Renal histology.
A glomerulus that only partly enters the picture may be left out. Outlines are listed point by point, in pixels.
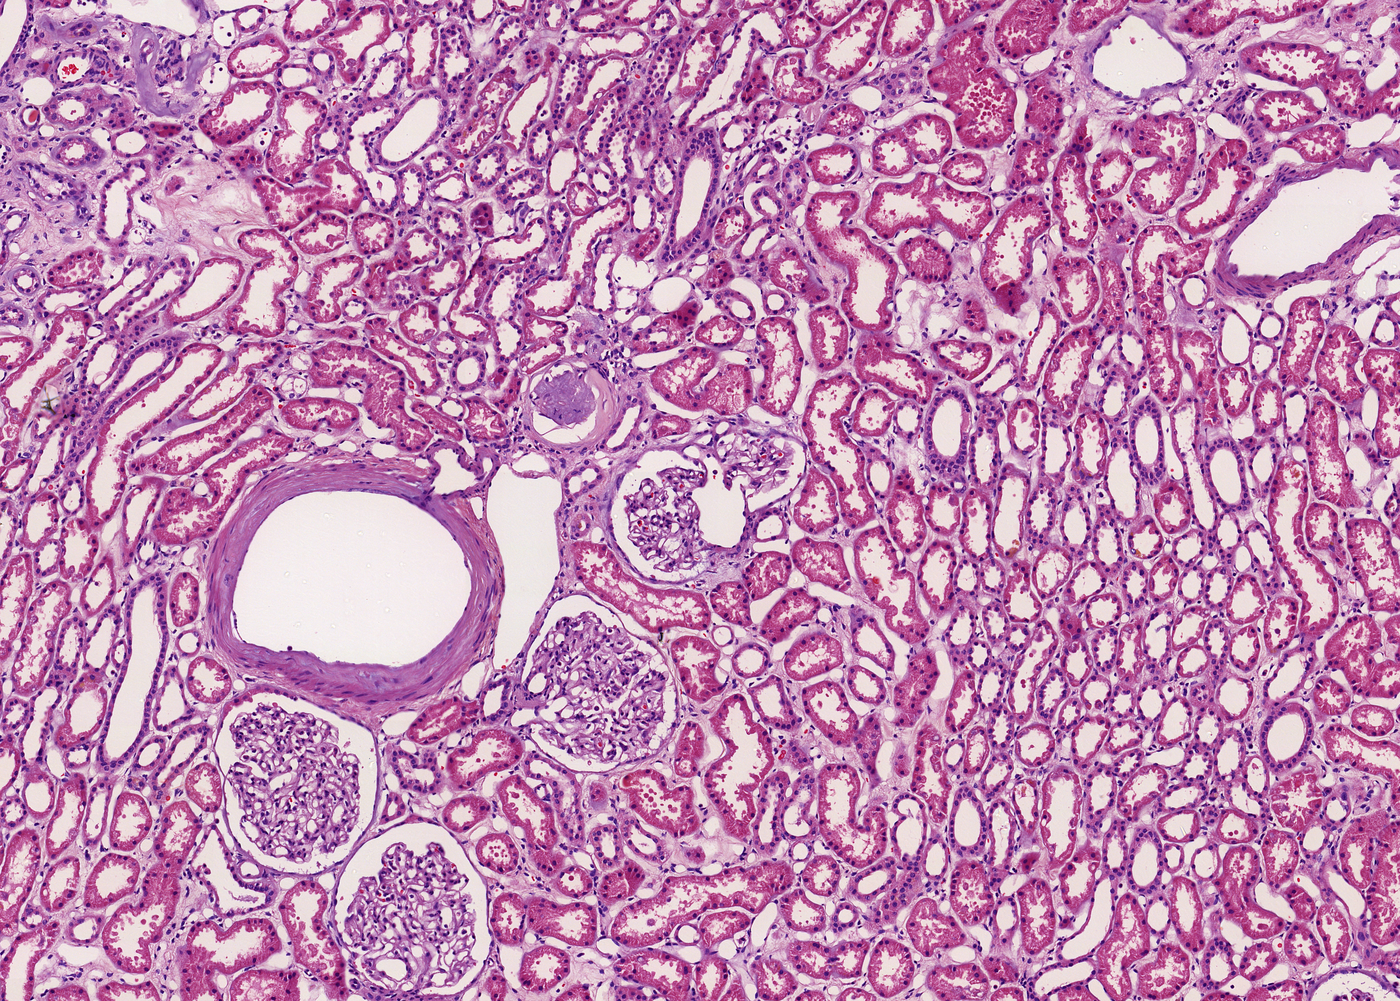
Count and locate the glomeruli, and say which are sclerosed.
5 glomeruli, none sclerotic.
Non-sclerosed:
- (240, 688) (218, 716) (212, 749) (239, 854) (266, 877) (303, 882) (335, 870) (378, 815) (388, 780) (385, 743) (365, 715) (293, 688)
- (429, 809) (368, 847) (339, 902) (349, 970) (377, 1000) (460, 1000) (491, 956) (497, 919) (481, 856) (461, 824) (cut by the edge)
- (574, 583) (547, 606) (530, 641) (520, 699) (524, 735) (578, 778) (614, 777) (675, 738) (687, 707) (683, 673) (637, 615) (610, 594)
- (661, 436) (629, 451) (609, 479) (601, 512) (607, 550) (633, 579) (660, 589) (698, 585) (729, 571) (751, 542) (732, 473) (699, 442)
- (727, 434) (756, 498) (791, 502) (812, 473) (813, 438) (782, 422) (755, 416)